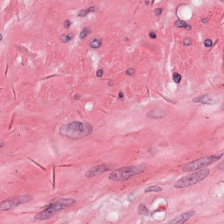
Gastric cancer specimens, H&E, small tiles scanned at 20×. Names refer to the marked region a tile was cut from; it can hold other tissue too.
Region of smooth muscle.